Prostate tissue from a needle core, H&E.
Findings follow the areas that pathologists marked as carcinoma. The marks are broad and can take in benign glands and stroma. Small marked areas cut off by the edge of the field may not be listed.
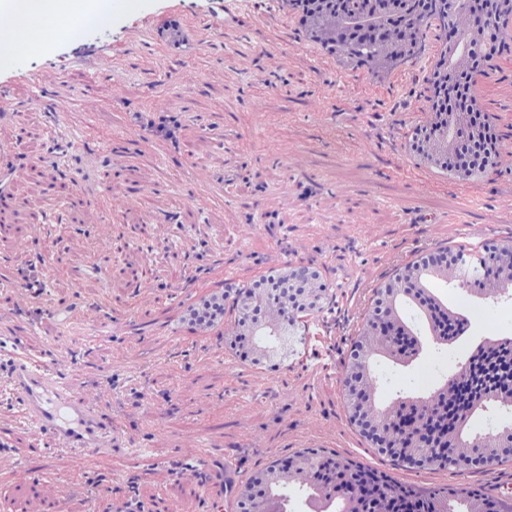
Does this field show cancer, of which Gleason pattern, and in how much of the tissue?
Yes: adenocarcinoma of the prostate, Gleason pattern 4.
Pattern 4 in about 35% of the tissue.